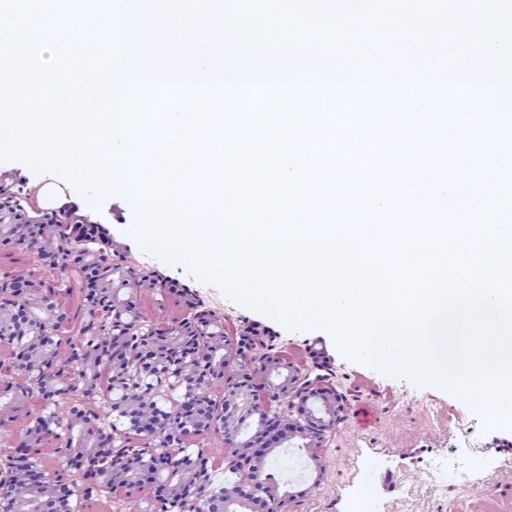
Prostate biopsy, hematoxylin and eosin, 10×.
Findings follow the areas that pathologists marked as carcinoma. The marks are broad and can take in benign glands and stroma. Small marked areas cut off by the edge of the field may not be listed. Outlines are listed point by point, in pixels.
Diagnosis: prostatic adenocarcinoma
Gleason pattern 4: about 60% of the tissue
Pattern 4:
0,167 0,511 276,511 231,465 232,398 150,264 49,175